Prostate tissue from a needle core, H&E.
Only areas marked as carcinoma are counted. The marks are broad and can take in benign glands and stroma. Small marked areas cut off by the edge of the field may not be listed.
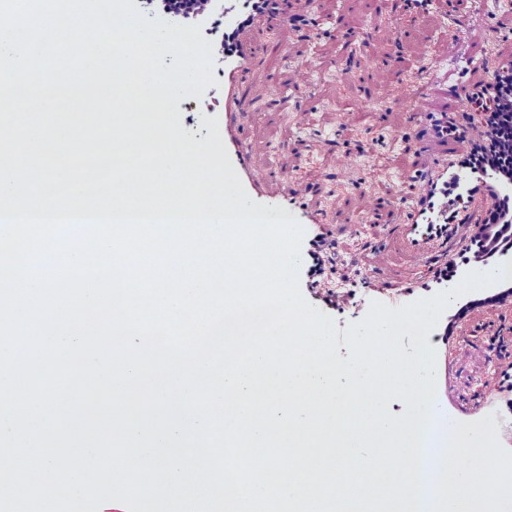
No carcinoma. Benign prostate.